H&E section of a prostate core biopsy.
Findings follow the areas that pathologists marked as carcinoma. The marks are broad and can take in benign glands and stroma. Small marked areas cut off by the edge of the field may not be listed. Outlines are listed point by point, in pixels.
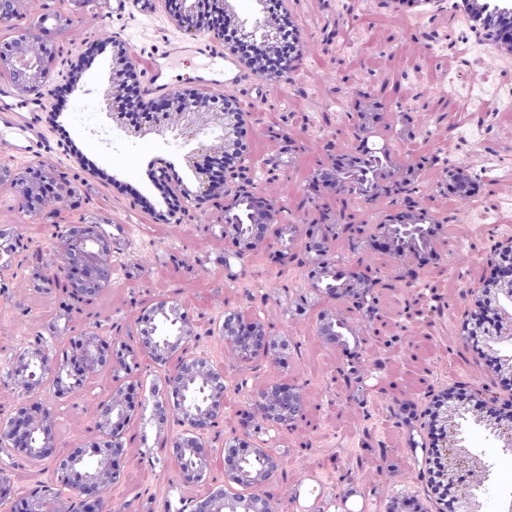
Adenocarcinoma, Gleason pattern 3 in about 60% of the tissue.
Pattern 3:
0,0 0,511 435,511 372,375 387,286 476,218 467,144 349,78 274,182 144,233 35,120 99,0